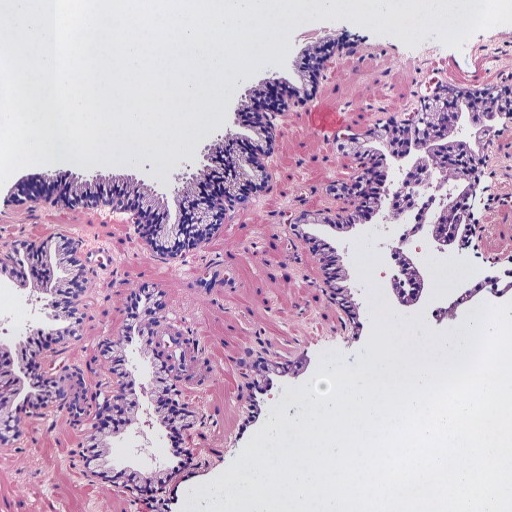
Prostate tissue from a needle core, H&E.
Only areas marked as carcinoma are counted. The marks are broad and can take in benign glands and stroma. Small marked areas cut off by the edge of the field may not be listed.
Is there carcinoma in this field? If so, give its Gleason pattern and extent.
Benign prostatic tissue; no carcinoma.